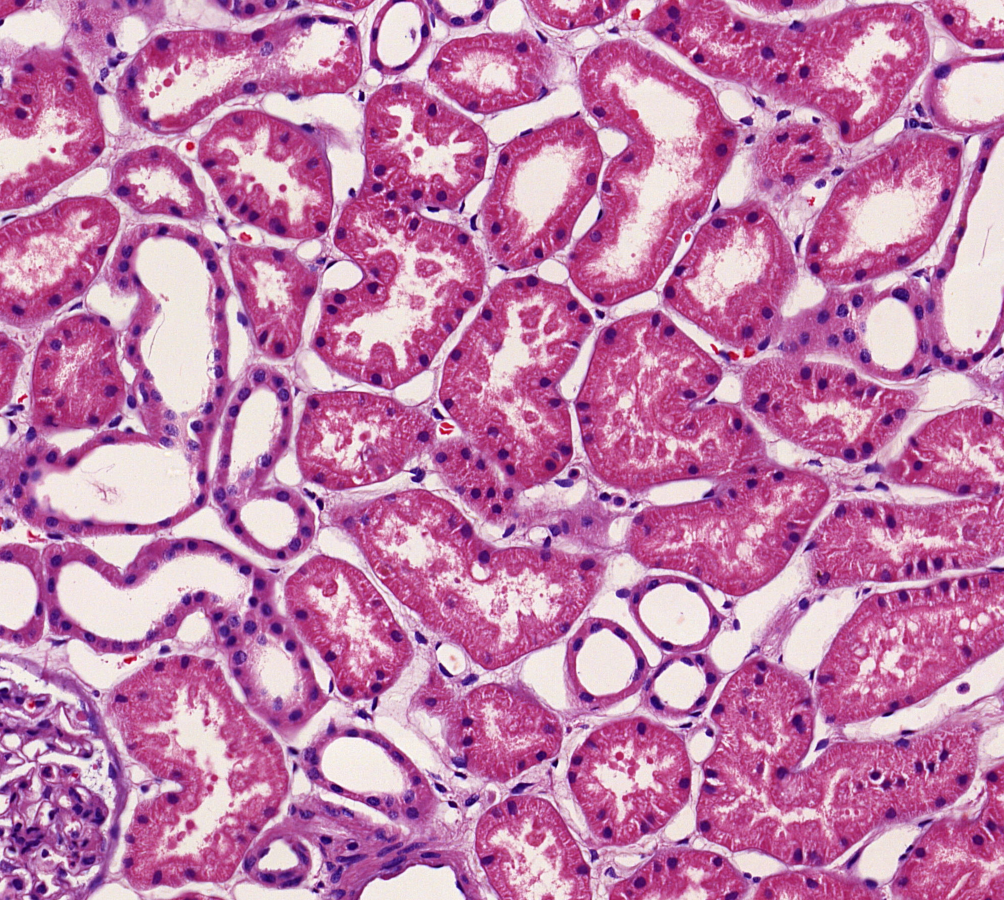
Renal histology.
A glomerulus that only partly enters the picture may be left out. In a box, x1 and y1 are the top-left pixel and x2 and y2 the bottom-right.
One non-sclerosed glomerulus.
Non-sclerosed:
- x1=0 y1=641 x2=139 y2=899 (cut by the edge)